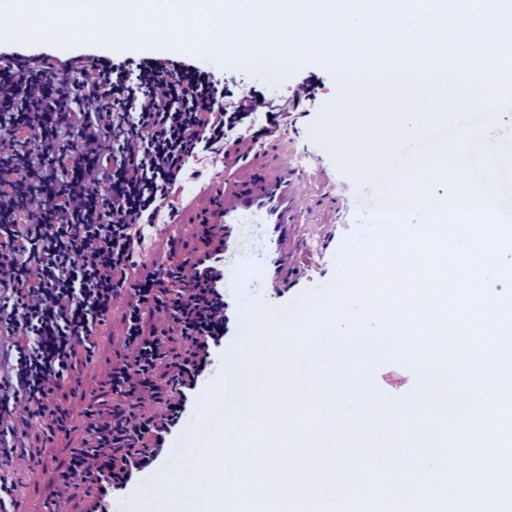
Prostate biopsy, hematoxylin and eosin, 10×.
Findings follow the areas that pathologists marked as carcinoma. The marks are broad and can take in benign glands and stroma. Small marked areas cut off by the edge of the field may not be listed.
Diagnosis: adenocarcinoma of the prostate
Gleason pattern 5: about 85% of the tissue